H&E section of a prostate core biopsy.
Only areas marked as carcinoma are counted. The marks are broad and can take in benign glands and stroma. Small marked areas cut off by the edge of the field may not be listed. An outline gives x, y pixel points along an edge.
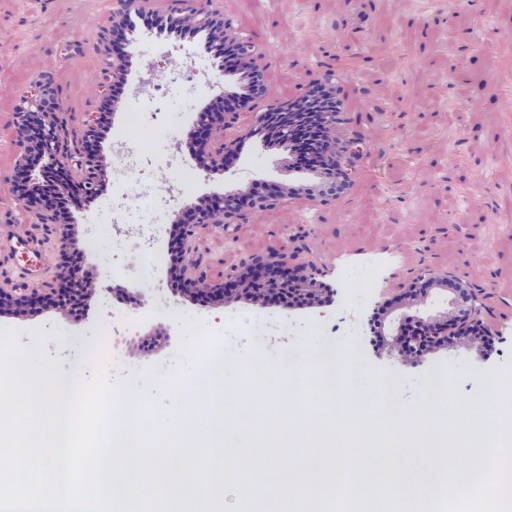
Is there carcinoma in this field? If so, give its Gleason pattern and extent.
No carcinoma. Benign prostate.